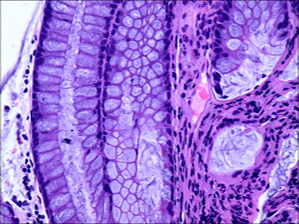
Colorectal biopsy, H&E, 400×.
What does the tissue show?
Normal colorectal mucosa.